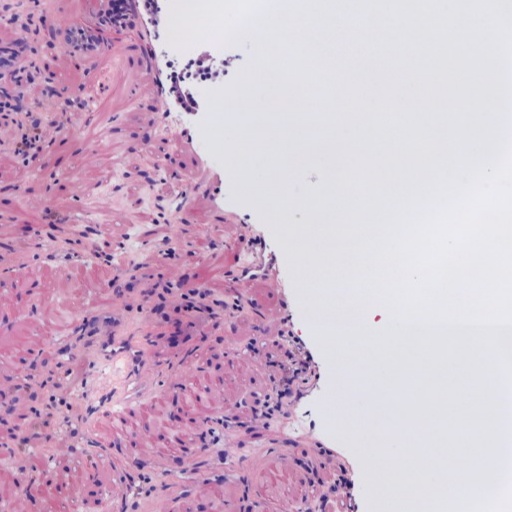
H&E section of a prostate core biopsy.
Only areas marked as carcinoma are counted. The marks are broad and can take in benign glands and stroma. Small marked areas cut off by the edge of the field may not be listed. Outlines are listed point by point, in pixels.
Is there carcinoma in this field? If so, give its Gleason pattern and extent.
Benign prostatic tissue; no carcinoma.